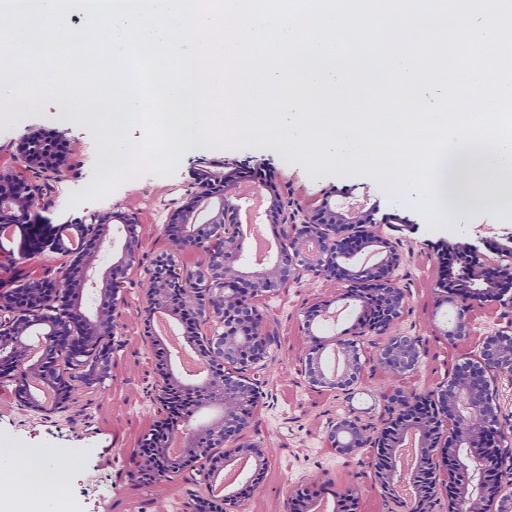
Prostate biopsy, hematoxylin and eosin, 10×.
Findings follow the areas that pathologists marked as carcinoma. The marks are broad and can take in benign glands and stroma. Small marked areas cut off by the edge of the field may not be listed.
Adenocarcinoma of the prostate, Gleason pattern 3 in about 90% of the tissue.